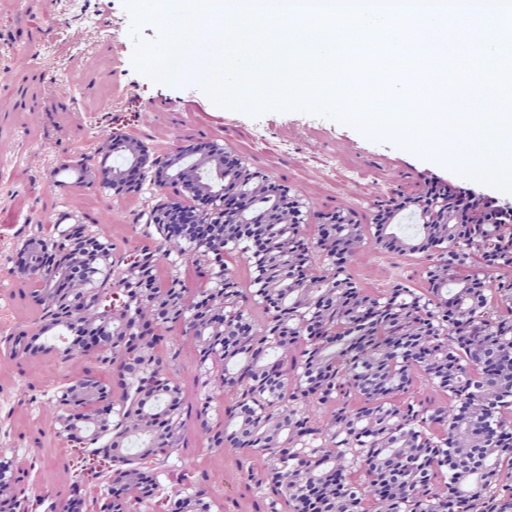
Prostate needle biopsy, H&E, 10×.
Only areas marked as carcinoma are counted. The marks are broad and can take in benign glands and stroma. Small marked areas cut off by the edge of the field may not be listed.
Adenocarcinoma, Gleason pattern 4 in about 50% of the tissue.